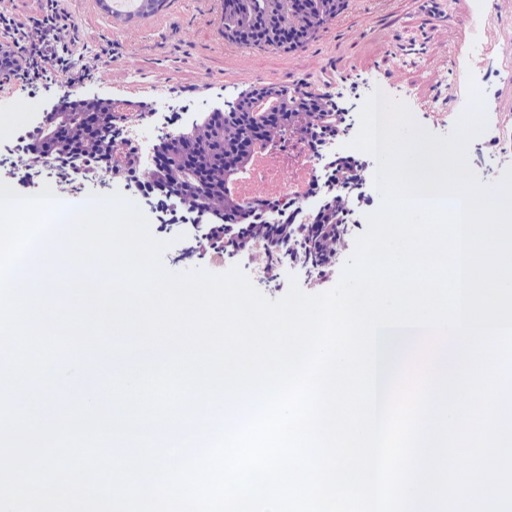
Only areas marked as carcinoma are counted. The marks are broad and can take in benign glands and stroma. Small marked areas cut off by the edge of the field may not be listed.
Prostate tissue from a needle core, H&E.
Diagnosis: adenocarcinoma of the prostate
Gleason pattern 4: about 55% of the tissue
Cribriform pattern: absent.